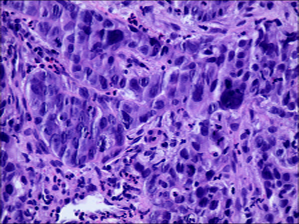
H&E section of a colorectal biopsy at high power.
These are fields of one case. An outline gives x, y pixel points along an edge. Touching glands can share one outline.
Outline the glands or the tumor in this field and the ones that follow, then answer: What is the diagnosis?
Tumor epithelium in the picture above:
0,0 72,63 77,93 43,71 30,88 61,162 128,156 150,223 298,223 298,0
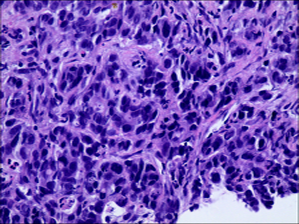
Tumor epithelium in the picture above:
0,0 0,223 175,223 220,181 254,210 298,192 298,0
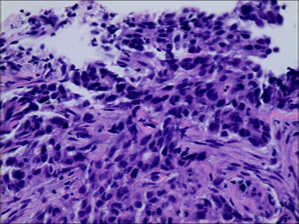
Tumor epithelium in the picture above:
0,25 0,223 298,223 298,71 265,77 269,40 226,23 281,23 276,0 118,26 82,0; excluding 121,54 114,64 93,63 79,73 60,59 41,59 25,51 12,50 9,45 23,34 53,34 69,16 78,14 90,25 93,45 105,49 115,47
Adenocarcinoma.